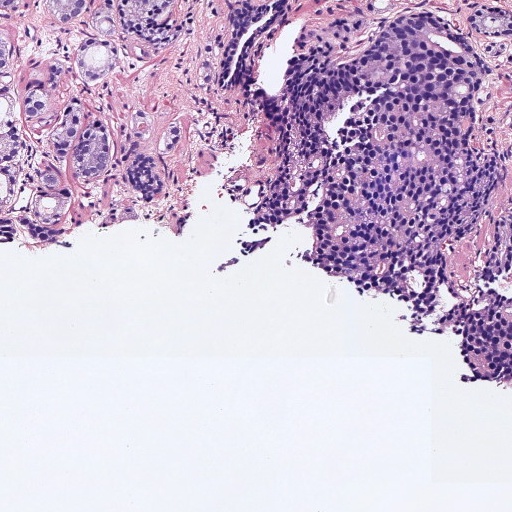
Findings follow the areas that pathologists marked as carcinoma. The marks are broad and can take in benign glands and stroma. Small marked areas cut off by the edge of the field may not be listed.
H&E section of a prostate core biopsy.
Diagnosis: prostatic adenocarcinoma
Gleason pattern 4: about 35% of the tissue
Gleason pattern 3: about 10% of the tissue
There is a cribriform component.